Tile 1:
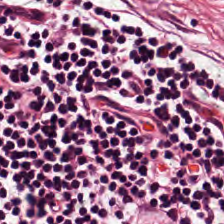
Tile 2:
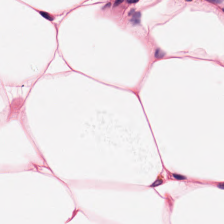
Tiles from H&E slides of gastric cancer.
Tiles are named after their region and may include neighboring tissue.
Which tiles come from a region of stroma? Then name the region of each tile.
None of them.
Tile 1: lymphocyte aggregate.
Tile 2: adipose tissue.